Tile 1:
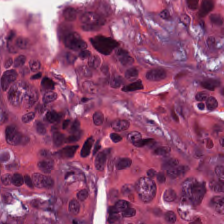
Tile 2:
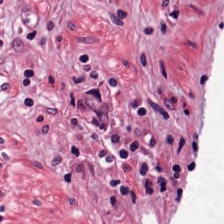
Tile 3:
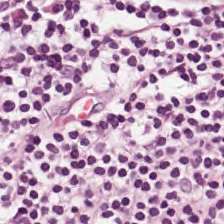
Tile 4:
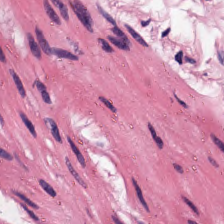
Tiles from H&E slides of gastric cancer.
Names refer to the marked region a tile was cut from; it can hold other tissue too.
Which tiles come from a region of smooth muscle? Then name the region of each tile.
Tile 4.
Tile 1: tumor epithelium.
Tile 2: stroma.
Tile 3: lymphocyte aggregate.
Tile 4: smooth muscle.